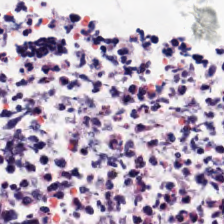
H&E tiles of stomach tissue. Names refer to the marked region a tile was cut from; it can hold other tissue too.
Region of debris.
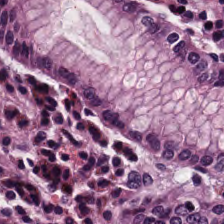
Region of normal gastric mucosa.
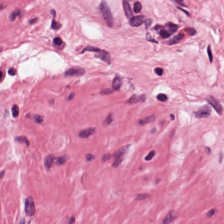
Region of smooth muscle.
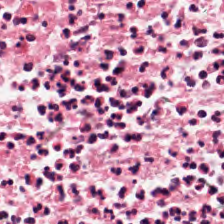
Region of debris.